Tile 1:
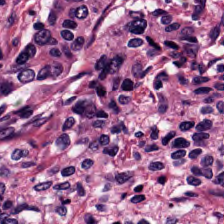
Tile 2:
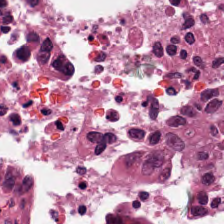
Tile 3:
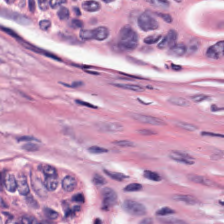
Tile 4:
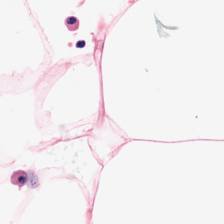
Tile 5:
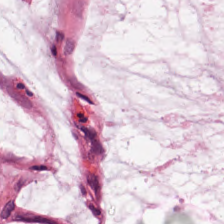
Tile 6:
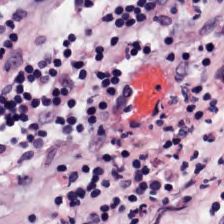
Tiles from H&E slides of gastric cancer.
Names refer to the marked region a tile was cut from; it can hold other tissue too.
Tile 1: tumor epithelium.
Tile 2: debris.
Tile 3: stroma.
Tile 4: adipose tissue.
Tile 5: mucin.
Tile 6: lymphocyte aggregate.